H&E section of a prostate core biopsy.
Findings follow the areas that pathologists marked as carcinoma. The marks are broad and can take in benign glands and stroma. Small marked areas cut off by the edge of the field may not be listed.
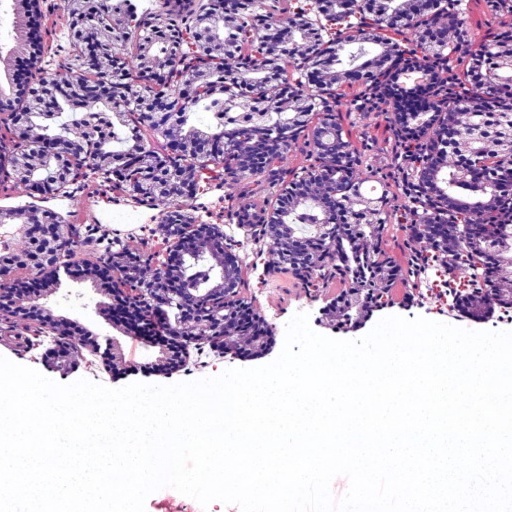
Diagnosis: adenocarcinoma
Gleason pattern 4: about 55% of the tissue
Cribriform pattern: absent.